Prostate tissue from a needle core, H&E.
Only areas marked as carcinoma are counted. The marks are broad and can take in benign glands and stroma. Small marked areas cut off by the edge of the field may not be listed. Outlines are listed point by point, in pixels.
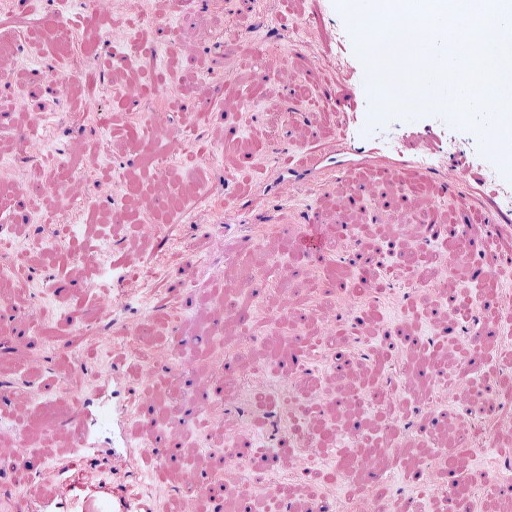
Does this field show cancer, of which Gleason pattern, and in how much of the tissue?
Benign prostatic tissue; no carcinoma.